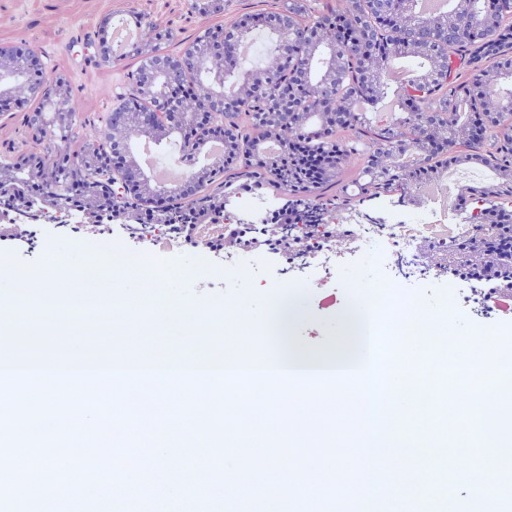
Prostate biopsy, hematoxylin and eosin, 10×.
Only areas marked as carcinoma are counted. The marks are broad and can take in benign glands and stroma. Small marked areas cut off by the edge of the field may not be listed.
Adenocarcinoma of the prostate, Gleason pattern 3 in nearly all of the tissue.